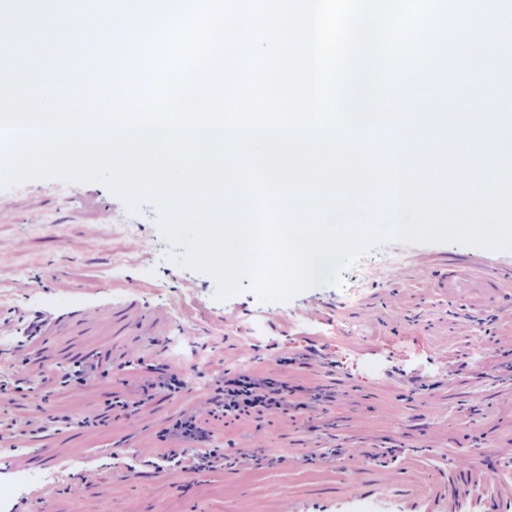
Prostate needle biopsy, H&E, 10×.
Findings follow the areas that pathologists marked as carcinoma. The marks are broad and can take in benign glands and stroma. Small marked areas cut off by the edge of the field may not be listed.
Adenocarcinoma of the prostate, Gleason pattern 5 in under 5% of the tissue.